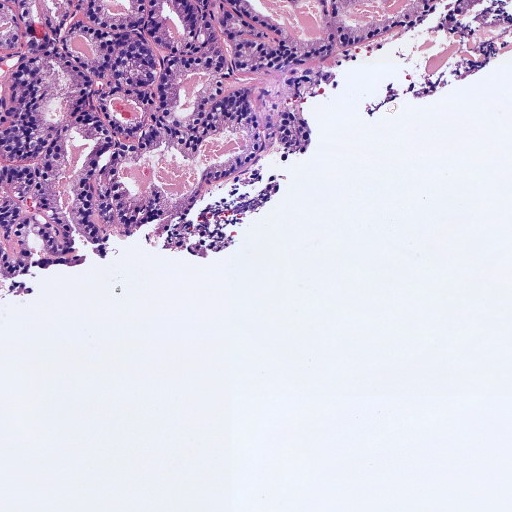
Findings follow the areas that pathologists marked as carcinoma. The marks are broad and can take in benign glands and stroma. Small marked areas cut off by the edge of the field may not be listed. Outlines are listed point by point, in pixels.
Prostate biopsy, hematoxylin and eosin, 10×.
Diagnosis: prostatic adenocarcinoma
Gleason pattern 3: nearly all of the tissue
Pattern 3:
0,300 131,238 189,256 236,240 288,178 265,159 310,150 307,102 344,64 403,62 369,118 511,56 511,0 0,0